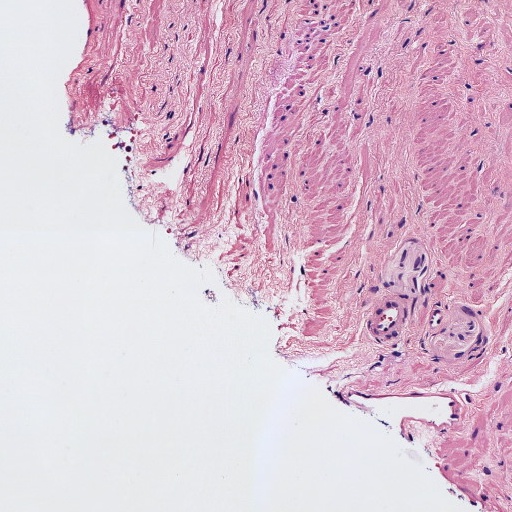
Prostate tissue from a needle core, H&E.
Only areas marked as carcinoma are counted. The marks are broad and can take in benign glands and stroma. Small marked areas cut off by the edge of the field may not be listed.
No carcinoma. Benign prostate.